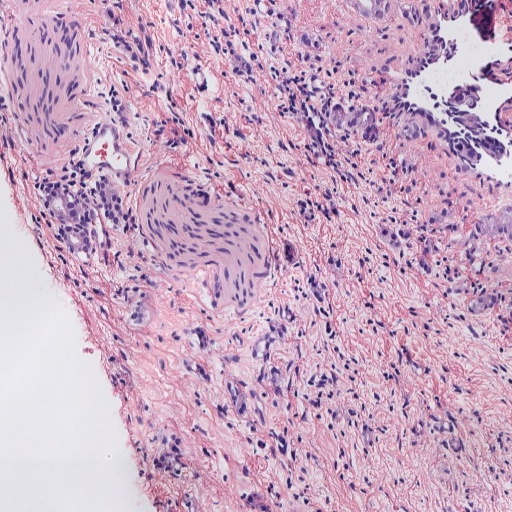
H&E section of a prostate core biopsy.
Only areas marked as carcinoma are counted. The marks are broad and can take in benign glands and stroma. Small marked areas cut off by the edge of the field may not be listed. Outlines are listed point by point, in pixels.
Prostatic adenocarcinoma, Gleason pattern 5 in about 45% of the tissue.
Pattern 5:
125,186 120,192 116,183 96,177 89,185 89,196 86,198 71,190 59,191 57,205 63,215 63,223 59,227 59,236 66,253 70,257 101,252 102,249 93,237 94,219 98,209 108,218 111,232 117,237 123,236 126,231 124,197 127,189
103,0 99,23 108,49 166,115 153,119 146,148 166,146 162,137 174,122 188,139 171,138 169,149 202,151 231,194 257,214 262,205 248,194 248,159 258,161 268,182 294,179 301,188 295,210 320,232 328,250 328,277 342,278 341,243 331,230 342,218 330,177 333,173 350,190 352,169 338,159 337,142 341,137 373,148 379,116 371,103 342,95 324,74 326,43 306,32 295,14 301,6 313,9 316,1 162,0 173,35 170,48 151,34 142,17 135,17 130,30 121,0
104,295 104,300 118,305 120,323 125,328 159,331 180,344 186,354 177,361 179,367 196,381 218,388 230,404 229,407 214,405 210,414 214,413 217,420 206,431 192,423 179,435 171,433 164,424 159,424 153,430 130,432 131,452 141,469 153,476 173,477 180,486 174,498 161,502 160,511 204,511 202,494 194,483 199,480 183,448 187,434 210,445 223,428 232,428 243,445 259,451 273,465 283,467 293,459 297,452 292,435 280,425 272,424 269,415 273,410 285,408 285,402 289,399 289,373 280,364 272,363 269,346 285,336 287,326 283,322 269,319 263,325 260,336 252,343 242,331 235,328 228,335 229,347 220,351 214,345 214,337 204,326 153,326 152,306 148,302 152,292 146,287 121,285
511,205 472,208 458,219 372,224 369,245 352,262 361,306 375,305 373,287 364,279 372,261 385,276 396,270 402,278 414,277 423,290 401,305 399,319 386,310 359,322 349,343 330,322 337,366 306,380 296,418 300,426 327,429 330,452 313,441 310,454 282,478 299,510 483,511 470,490 468,438 495,429 460,380 475,374 478,364 458,348 425,360 415,343 444,336 453,325 482,350 511,396 511,283 498,283 511,257
344,0 345,6 354,18 369,24 378,23 389,26 397,21 404,26 426,30 429,28 427,23 432,17 432,6 429,0